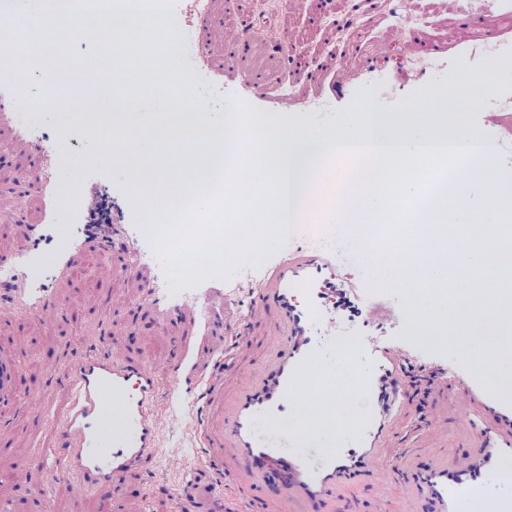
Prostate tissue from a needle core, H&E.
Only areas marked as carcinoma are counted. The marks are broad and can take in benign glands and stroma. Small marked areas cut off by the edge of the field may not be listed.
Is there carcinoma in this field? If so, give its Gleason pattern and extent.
No carcinoma. Benign prostate.